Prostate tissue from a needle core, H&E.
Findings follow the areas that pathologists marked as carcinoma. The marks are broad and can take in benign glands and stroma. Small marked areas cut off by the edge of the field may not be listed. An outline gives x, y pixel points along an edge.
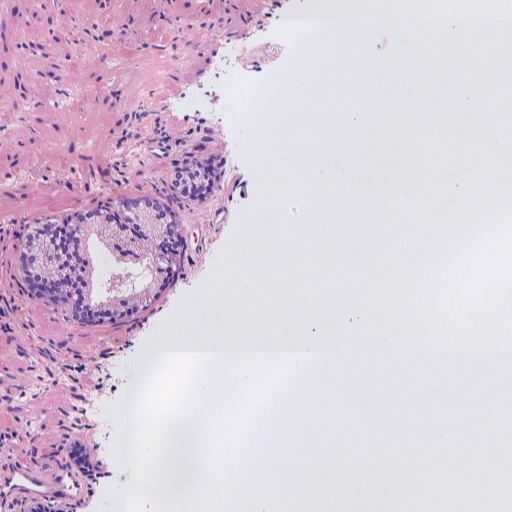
No carcinoma. Benign prostate.